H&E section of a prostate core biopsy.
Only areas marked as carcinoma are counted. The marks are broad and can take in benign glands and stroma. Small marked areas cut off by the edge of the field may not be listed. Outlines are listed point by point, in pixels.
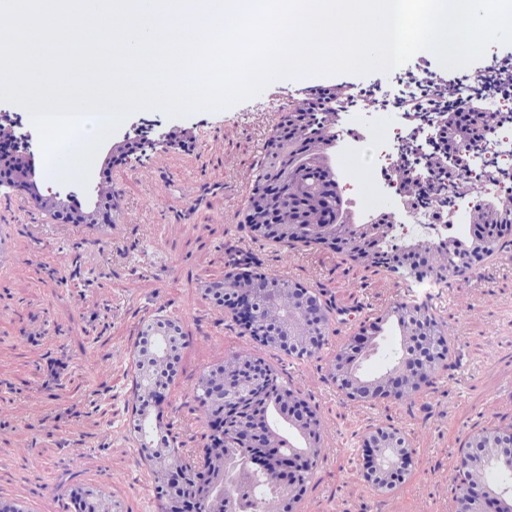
Prostatic adenocarcinoma, Gleason pattern 4 in about 60% of the tissue.
Pattern 4:
0,106 0,215 7,214 14,195 24,195 52,218 72,225 72,213 39,186 35,136 25,127 25,117 18,110
511,69 378,75 272,113 236,232 202,248 218,270 205,279 209,308 242,344 191,373 203,461 186,454 179,415 185,334 152,310 121,339 126,440 153,485 141,500 105,482 72,485 57,511 293,511 332,453 391,503 411,451 471,433 454,459 458,511 511,511 511,418 445,423 423,410 423,387 446,362 450,277 511,225